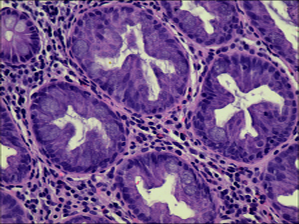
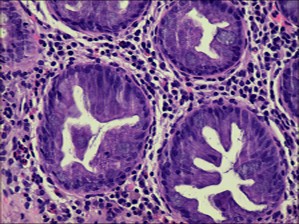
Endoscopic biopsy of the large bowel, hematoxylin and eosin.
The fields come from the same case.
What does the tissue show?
Serrated adenoma.